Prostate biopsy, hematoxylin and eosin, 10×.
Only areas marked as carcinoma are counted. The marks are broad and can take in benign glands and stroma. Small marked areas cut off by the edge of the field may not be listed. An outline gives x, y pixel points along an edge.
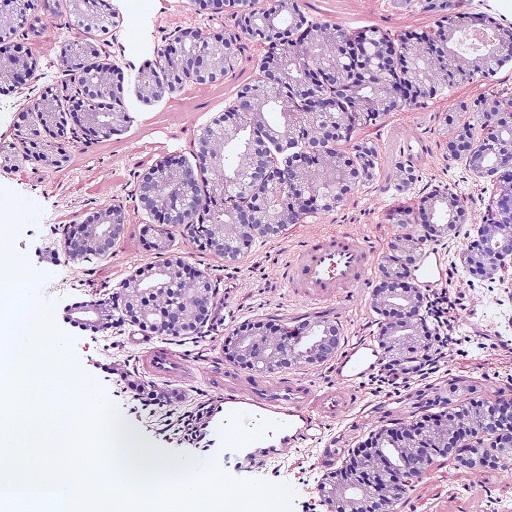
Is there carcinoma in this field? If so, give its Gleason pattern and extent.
Yes: prostatic adenocarcinoma, Gleason pattern 3.
Pattern 3 in about 5% of the tissue.
Pattern 3:
(511, 165) (493, 176) (484, 202) (476, 201) (458, 184) (441, 179) (429, 182) (418, 200) (418, 211) (432, 232) (456, 243) (468, 264) (466, 275) (453, 291) (440, 296) (425, 294) (417, 284) (400, 279) (370, 286) (361, 305) (369, 314) (379, 316) (365, 339) (374, 352) (389, 359) (436, 354) (442, 348) (443, 326) (453, 302) (464, 287) (486, 279) (505, 282) (509, 287) (499, 324) (511, 338)